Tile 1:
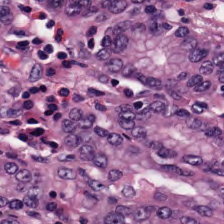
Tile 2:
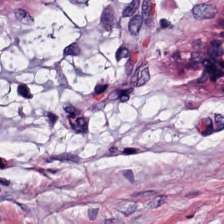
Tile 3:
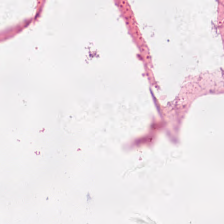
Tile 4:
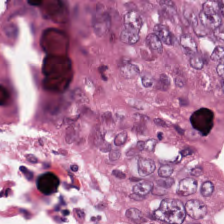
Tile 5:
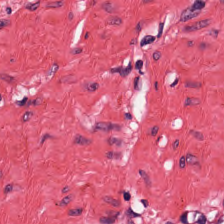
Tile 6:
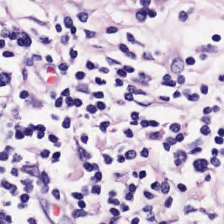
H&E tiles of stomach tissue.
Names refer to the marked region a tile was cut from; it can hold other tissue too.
Tile 1: tumor epithelium.
Tile 2: mucin.
Tile 3: mucin.
Tile 4: tumor epithelium.
Tile 5: smooth muscle.
Tile 6: lymphocyte aggregate.